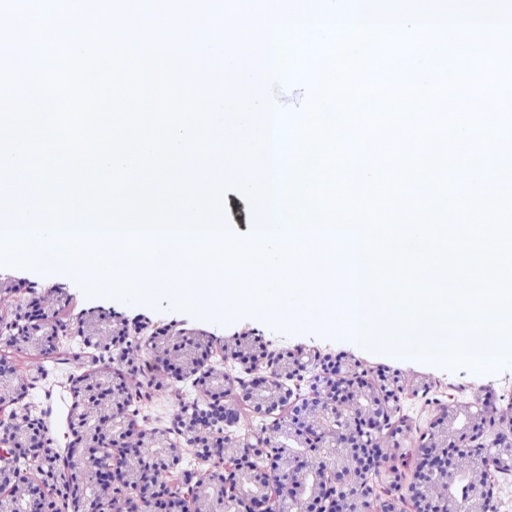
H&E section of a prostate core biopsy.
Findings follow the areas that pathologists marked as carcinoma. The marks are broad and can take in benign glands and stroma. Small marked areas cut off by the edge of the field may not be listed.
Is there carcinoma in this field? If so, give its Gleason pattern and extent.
Yes: adenocarcinoma of the prostate, Gleason pattern 4.
Pattern 4 in about 90% of the tissue.
Cribriform pattern: absent.